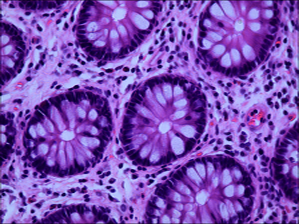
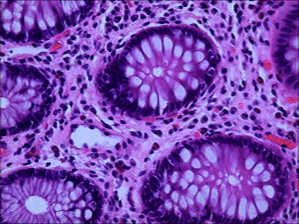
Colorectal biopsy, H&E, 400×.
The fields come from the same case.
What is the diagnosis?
Benign colorectal glands without dysplasia.